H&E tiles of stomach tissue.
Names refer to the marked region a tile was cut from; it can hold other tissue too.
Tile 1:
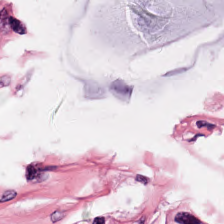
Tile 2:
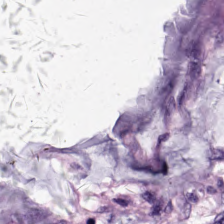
Tile 1: mucus.
Tile 2: mucus.